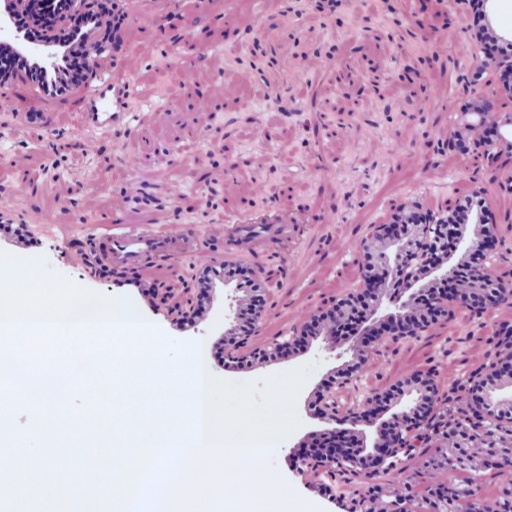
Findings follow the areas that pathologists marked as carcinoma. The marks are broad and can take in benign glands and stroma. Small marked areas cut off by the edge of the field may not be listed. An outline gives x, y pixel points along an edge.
Prostate needle biopsy, H&E, 10×.
Adenocarcinoma of the prostate, Gleason pattern 5 in under 5% of the tissue.
Pattern 5:
(444, 414) (435, 436) (449, 468) (427, 481) (426, 511) (511, 511) (511, 424) (458, 411)